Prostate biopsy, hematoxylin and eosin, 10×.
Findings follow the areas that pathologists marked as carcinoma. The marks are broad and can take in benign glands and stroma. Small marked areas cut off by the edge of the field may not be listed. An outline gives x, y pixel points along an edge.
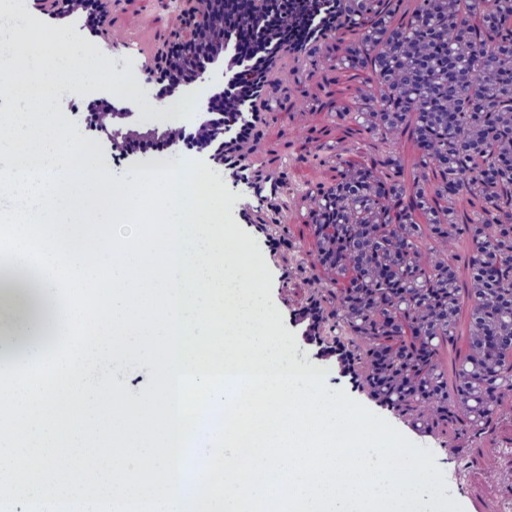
Prostatic adenocarcinoma, Gleason pattern 5 in about 55% of the tissue.
Pattern 5:
(360, 0) (324, 80) (376, 83) (376, 156) (323, 192) (312, 246) (338, 270) (343, 322) (366, 352) (382, 411) (437, 442) (452, 438) (459, 472) (478, 484) (511, 406) (511, 33) (501, 26) (511, 0) (430, 0) (380, 51) (403, 0)